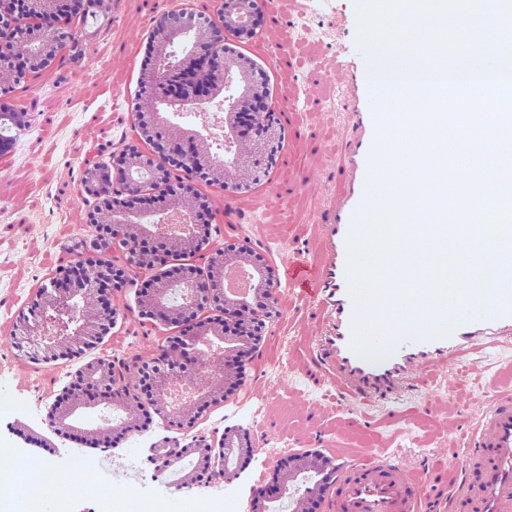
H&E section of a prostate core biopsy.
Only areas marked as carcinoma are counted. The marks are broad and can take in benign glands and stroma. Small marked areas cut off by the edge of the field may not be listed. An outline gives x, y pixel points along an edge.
Adenocarcinoma, Gleason pattern 3 in about 65% of the tissue.
Pattern 3:
0,0 0,185 58,190 45,256 0,304 3,378 115,476 332,511 343,472 269,431 289,264 257,222 296,103 264,57 267,0